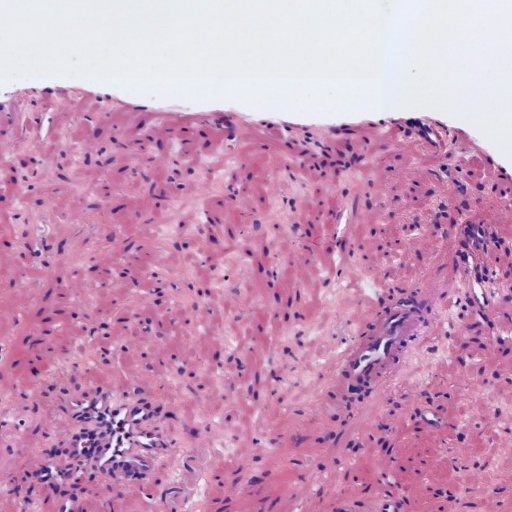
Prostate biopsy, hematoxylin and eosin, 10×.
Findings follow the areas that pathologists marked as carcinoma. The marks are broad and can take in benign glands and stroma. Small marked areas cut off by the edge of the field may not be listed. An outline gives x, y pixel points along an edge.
Benign prostatic tissue; no carcinoma.